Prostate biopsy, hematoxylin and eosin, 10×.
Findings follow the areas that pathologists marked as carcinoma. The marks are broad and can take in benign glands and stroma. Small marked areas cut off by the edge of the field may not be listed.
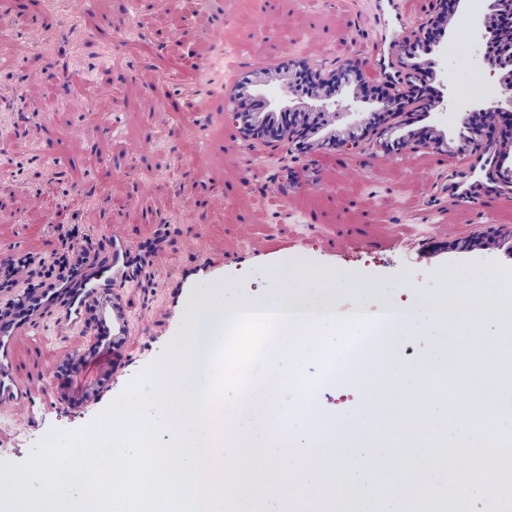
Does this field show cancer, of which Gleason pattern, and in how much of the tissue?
Benign prostatic tissue; no carcinoma.